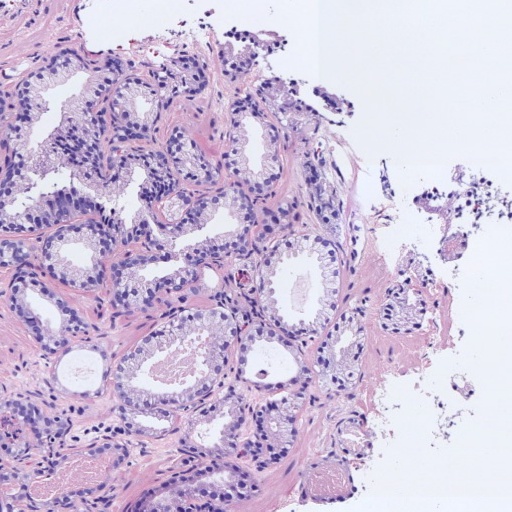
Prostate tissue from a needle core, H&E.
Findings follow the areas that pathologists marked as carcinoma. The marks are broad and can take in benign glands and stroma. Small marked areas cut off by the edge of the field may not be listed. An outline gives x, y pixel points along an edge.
Diagnosis: adenocarcinoma of the prostate
Gleason pattern 3: nearly all of the tissue
Pattern 3:
0,0 0,511 352,500 396,434 376,428 400,363 417,391 438,343 445,185 409,199 434,251 387,257 389,161 360,202 362,158 338,157 356,104 277,73 287,48 207,8 90,46 89,0